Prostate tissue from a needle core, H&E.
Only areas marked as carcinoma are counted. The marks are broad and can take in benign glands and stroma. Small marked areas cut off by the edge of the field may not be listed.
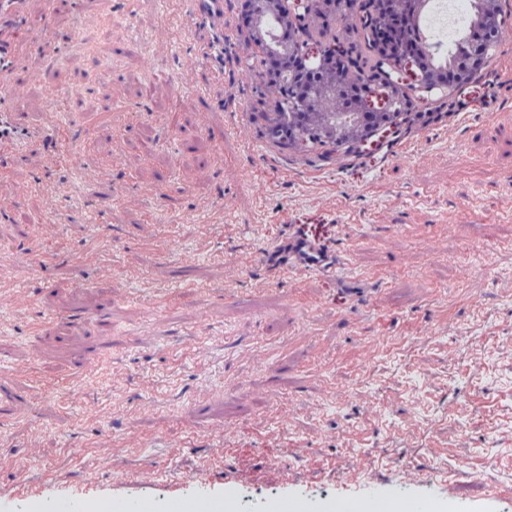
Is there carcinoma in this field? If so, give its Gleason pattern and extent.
Yes: adenocarcinoma, Gleason pattern 4.
Pattern 4 in about 15% of the tissue.
No cribriform glands.